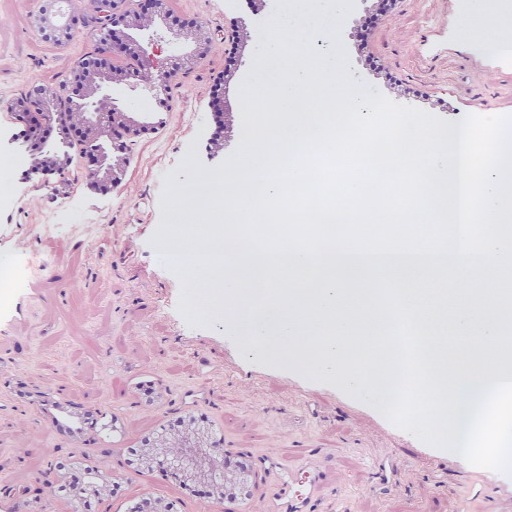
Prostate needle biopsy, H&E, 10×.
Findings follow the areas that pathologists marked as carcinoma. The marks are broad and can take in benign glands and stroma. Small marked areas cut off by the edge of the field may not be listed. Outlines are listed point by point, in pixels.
Diagnosis: adenocarcinoma of the prostate
Gleason pattern 3: about 35% of the tissue
Pattern 3:
(1, 384) (62, 436) (89, 435) (119, 451) (114, 456) (57, 459) (51, 464) (51, 472) (64, 480) (53, 487) (53, 495) (72, 500) (81, 511) (243, 511) (245, 504) (261, 493) (263, 470) (256, 451) (248, 444) (231, 442) (225, 422) (216, 413) (179, 413) (149, 426) (131, 442) (125, 441) (123, 434) (131, 420) (163, 412) (171, 402) (163, 377) (154, 370) (134, 373) (125, 383) (134, 403) (109, 411) (48, 391) (28, 376) (13, 376)
(36, 0) (28, 32) (38, 47) (58, 53) (81, 31) (91, 38) (61, 70) (7, 87) (3, 112) (17, 126) (8, 141) (23, 145) (27, 156) (20, 179) (63, 174) (79, 155) (81, 190) (106, 200) (128, 182) (134, 142) (155, 137) (174, 120) (174, 79) (206, 64) (211, 30) (174, 10) (171, 0)